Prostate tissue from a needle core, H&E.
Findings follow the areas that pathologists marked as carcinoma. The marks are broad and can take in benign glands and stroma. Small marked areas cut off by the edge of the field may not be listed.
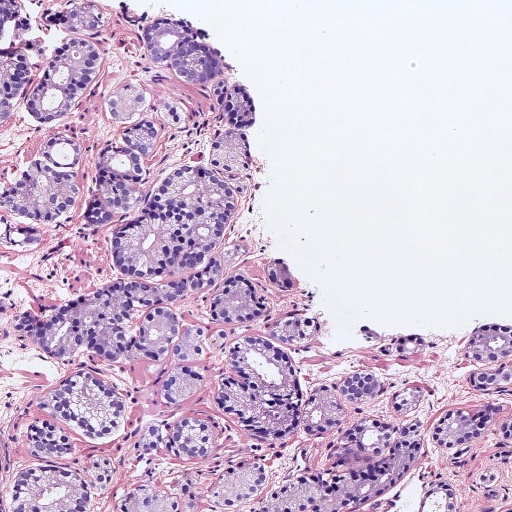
Diagnosis: adenocarcinoma
Gleason pattern 3: under 5% of the tissue